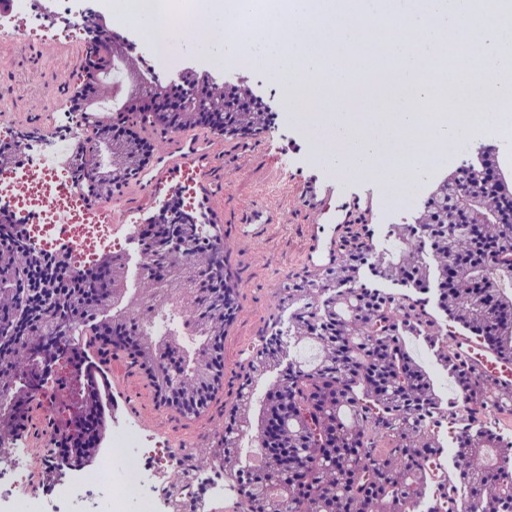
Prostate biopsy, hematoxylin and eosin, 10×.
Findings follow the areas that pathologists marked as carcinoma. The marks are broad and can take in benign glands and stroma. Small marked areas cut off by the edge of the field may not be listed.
Adenocarcinoma of the prostate, Gleason pattern 4 in about 40% of the tissue.